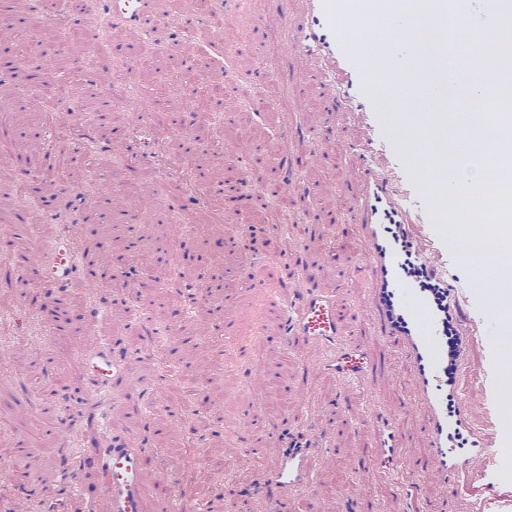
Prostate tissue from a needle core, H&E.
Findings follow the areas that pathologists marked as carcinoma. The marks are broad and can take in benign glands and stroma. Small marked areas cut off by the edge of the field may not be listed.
No carcinoma. Benign prostate.